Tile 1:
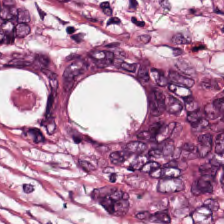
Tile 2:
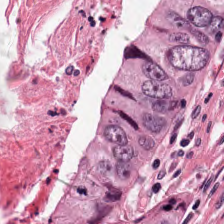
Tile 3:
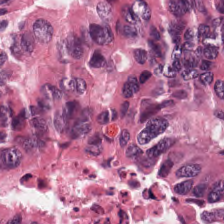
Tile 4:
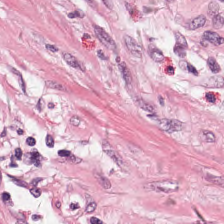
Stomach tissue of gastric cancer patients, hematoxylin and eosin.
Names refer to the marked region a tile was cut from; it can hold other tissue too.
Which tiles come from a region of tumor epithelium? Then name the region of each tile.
Tiles 1, 2 and 3.
Tile 1: tumor epithelium.
Tile 2: tumor epithelium.
Tile 3: tumor epithelium.
Tile 4: stroma.